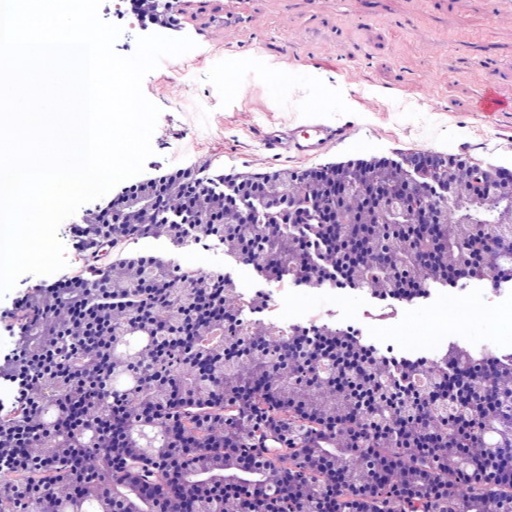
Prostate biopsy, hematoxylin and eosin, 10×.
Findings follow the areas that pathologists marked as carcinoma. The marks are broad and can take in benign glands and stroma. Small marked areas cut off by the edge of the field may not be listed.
Diagnosis: adenocarcinoma
Gleason pattern 4: about 45% of the tissue
There is a cribriform component.